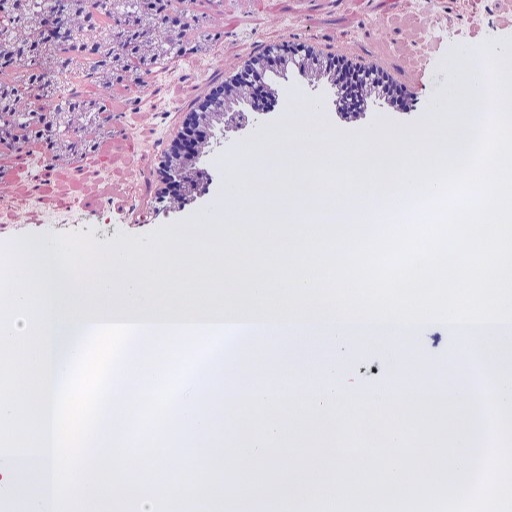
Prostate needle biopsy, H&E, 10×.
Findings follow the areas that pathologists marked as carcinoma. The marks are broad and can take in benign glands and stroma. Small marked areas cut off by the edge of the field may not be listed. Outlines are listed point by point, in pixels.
Adenocarcinoma, Gleason pattern 5 in about 40% of the tissue.
Pattern 5:
0,147 39,153 58,170 132,137 111,124 119,113 107,100 135,112 154,76 238,37 237,27 213,28 217,10 268,0 0,0